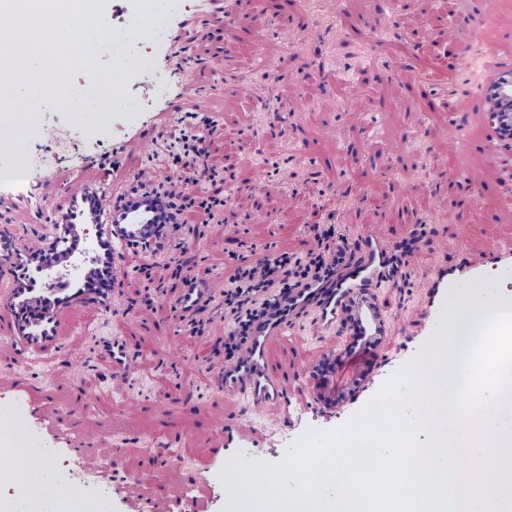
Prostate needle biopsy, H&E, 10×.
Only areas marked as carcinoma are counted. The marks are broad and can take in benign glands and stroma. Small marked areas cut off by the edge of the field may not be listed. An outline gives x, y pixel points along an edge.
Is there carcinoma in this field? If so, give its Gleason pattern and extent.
No carcinoma. Benign prostate.